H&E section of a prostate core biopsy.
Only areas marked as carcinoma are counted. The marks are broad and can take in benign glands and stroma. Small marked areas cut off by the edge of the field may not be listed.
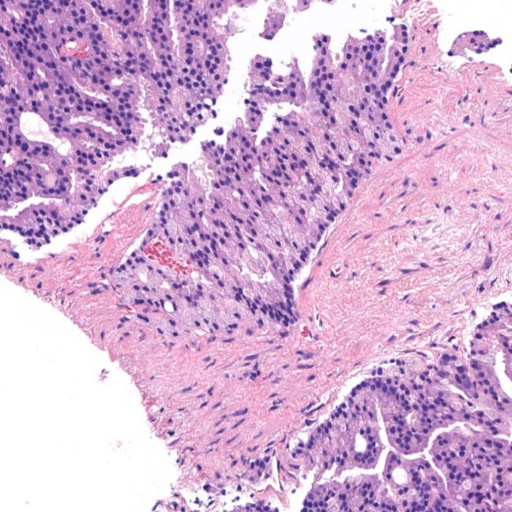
Diagnosis: prostatic adenocarcinoma
Gleason pattern 4: about 55% of the tissue
Cribriform pattern: absent.